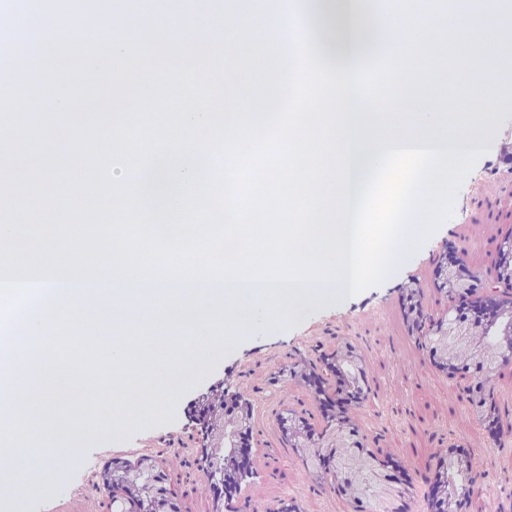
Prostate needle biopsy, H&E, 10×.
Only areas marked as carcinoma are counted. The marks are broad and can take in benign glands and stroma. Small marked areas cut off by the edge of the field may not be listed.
Diagnosis: prostatic adenocarcinoma
Gleason pattern 3: about 70% of the tissue